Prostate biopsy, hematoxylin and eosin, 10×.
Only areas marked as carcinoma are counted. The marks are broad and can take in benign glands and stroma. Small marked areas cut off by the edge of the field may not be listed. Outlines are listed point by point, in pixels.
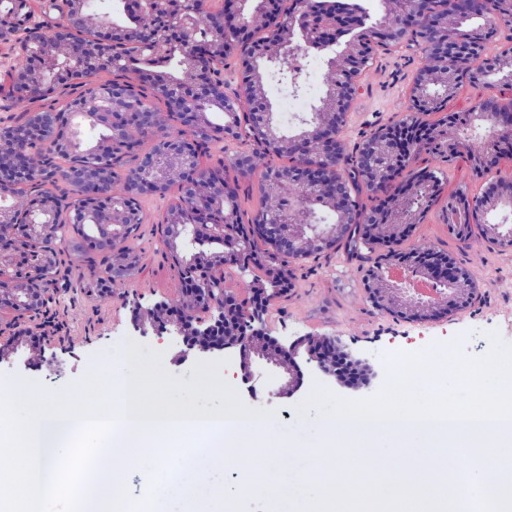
Adenocarcinoma, Gleason pattern 3 in about 90% of the tissue.
Pattern 3:
0,0 0,345 68,354 136,297 257,341 341,282 410,330 510,248 511,0